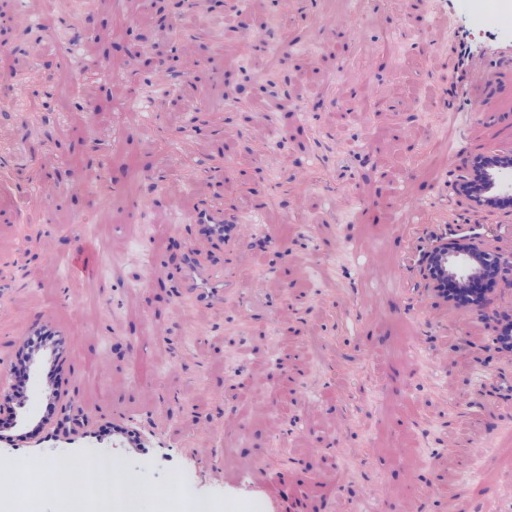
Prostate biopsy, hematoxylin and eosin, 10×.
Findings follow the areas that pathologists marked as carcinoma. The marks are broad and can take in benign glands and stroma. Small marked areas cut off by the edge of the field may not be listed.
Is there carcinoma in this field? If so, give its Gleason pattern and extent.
Benign prostatic tissue; no carcinoma.